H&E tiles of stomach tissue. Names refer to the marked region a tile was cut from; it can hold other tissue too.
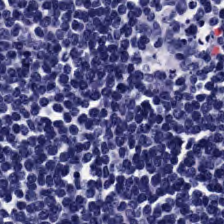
Lymphocyte aggregate.
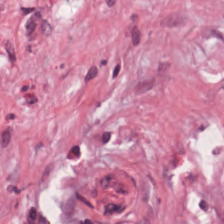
Stroma.
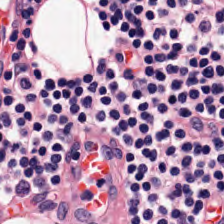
Lymphocyte aggregate.
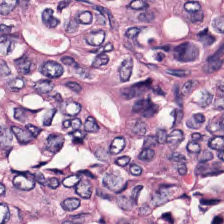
Tumor epithelium.
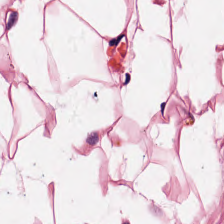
Adipose tissue.
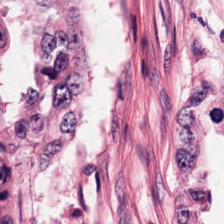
Tumor epithelium.
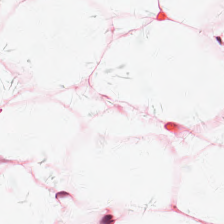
Adipose tissue.
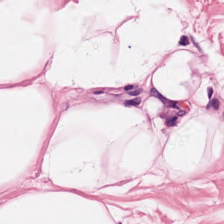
Adipose tissue.